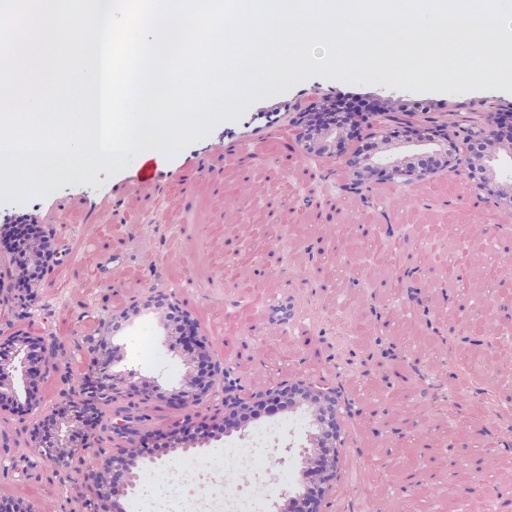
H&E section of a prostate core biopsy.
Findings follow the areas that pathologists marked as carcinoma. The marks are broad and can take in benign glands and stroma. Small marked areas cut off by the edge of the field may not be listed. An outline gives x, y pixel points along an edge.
Benign prostatic tissue; no carcinoma.